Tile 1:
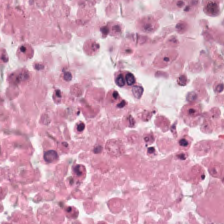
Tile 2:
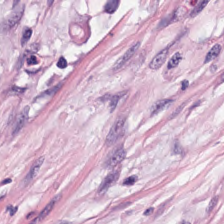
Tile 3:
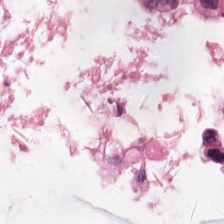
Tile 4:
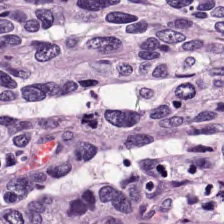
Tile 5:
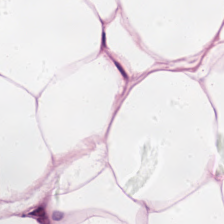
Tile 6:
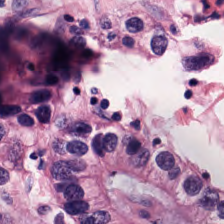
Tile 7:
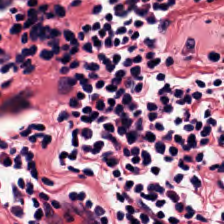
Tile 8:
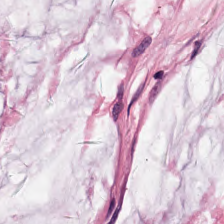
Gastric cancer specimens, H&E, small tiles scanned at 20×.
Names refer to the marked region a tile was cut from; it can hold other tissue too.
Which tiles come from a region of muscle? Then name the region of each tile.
None of them.
Tile 1: debris.
Tile 2: stroma.
Tile 3: mucus.
Tile 4: tumor epithelium.
Tile 5: adipose tissue.
Tile 6: tumor epithelium.
Tile 7: lymphocyte aggregate.
Tile 8: mucus.